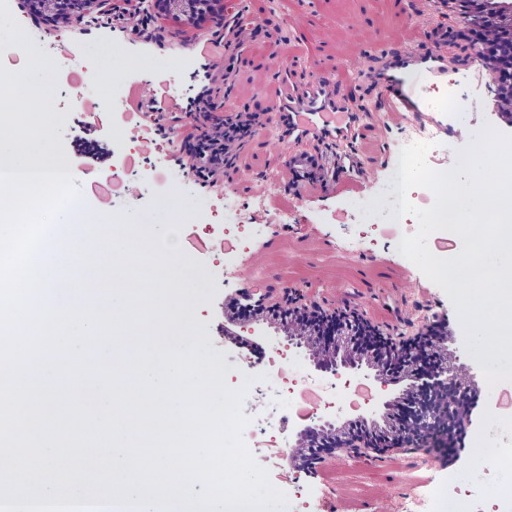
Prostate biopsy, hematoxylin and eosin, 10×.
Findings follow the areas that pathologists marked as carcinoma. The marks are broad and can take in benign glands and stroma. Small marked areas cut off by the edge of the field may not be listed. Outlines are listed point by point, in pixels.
Benign prostatic tissue; no carcinoma.